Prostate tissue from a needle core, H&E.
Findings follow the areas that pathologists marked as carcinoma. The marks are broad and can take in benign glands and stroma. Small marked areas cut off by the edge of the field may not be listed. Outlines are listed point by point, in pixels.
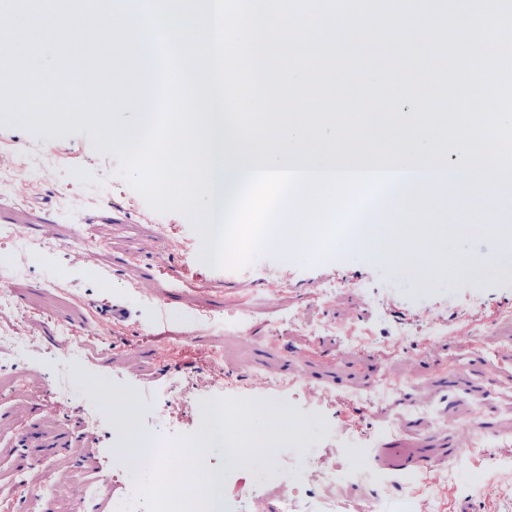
No carcinoma. Benign prostate.